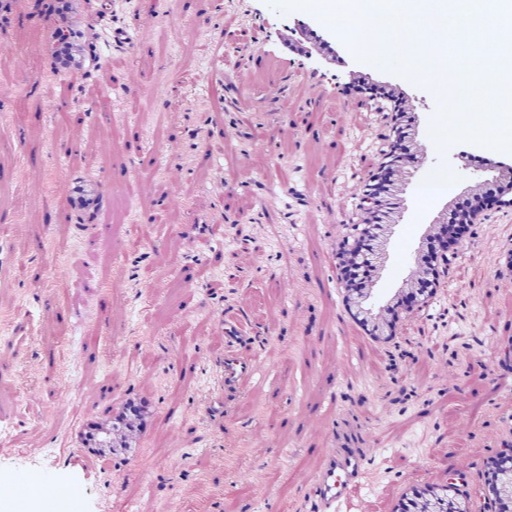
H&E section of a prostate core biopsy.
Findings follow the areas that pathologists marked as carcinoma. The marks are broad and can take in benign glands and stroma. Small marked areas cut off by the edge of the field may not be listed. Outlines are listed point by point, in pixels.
No carcinoma. Benign prostate.